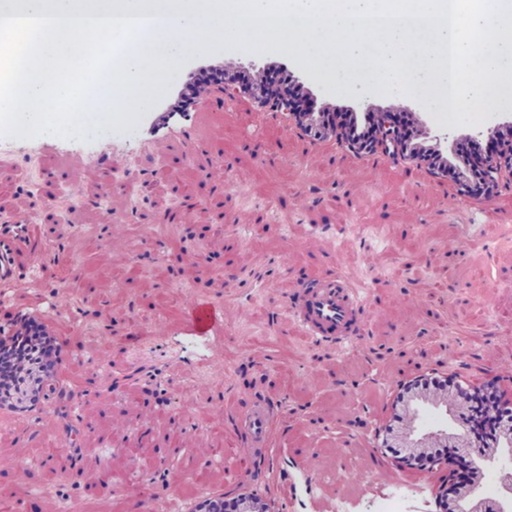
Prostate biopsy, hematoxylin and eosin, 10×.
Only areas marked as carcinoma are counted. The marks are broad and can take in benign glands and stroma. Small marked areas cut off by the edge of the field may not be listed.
Benign prostatic tissue; no carcinoma.